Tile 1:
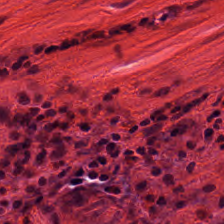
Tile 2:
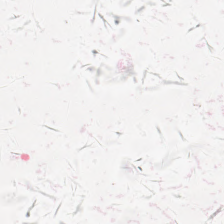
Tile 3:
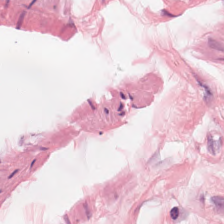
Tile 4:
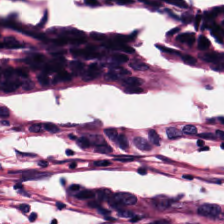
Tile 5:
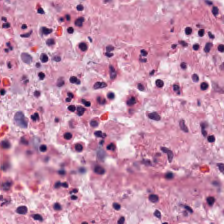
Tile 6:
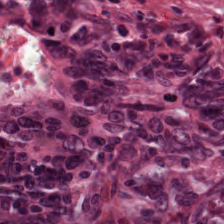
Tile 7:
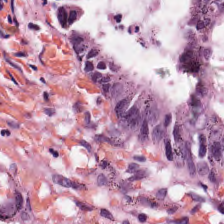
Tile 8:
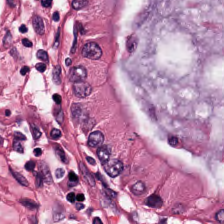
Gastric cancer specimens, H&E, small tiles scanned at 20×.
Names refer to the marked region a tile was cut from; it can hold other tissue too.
Tile 1: muscle.
Tile 2: mucus.
Tile 3: muscle.
Tile 4: tumor epithelium.
Tile 5: debris.
Tile 6: tumor epithelium.
Tile 7: tumor epithelium.
Tile 8: normal mucosa.